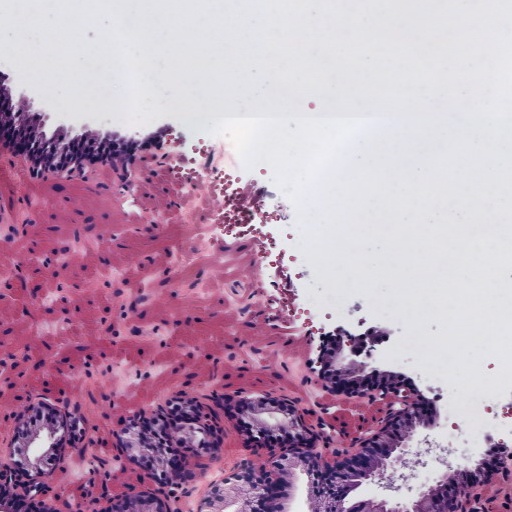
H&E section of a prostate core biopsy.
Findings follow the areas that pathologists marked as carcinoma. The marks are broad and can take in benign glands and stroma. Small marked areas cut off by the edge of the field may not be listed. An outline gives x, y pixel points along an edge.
Benign prostatic tissue; no carcinoma.